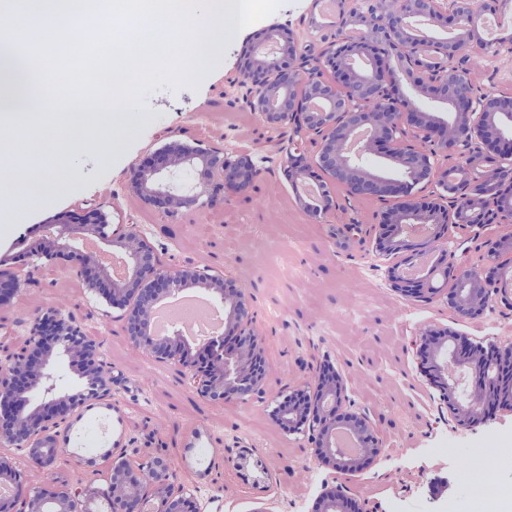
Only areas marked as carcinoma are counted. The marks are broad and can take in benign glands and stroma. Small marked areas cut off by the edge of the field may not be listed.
Prostate biopsy, hematoxylin and eosin, 10×.
Adenocarcinoma, Gleason pattern 3 in nearly all of the tissue.